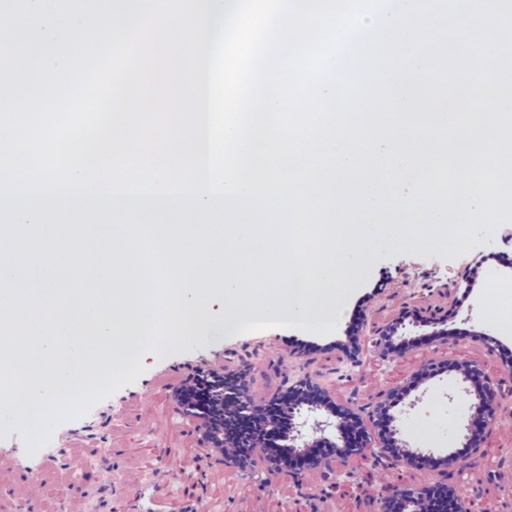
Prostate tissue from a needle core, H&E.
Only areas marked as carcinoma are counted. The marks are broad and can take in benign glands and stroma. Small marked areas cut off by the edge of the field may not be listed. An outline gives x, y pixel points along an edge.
No carcinoma. Benign prostate.